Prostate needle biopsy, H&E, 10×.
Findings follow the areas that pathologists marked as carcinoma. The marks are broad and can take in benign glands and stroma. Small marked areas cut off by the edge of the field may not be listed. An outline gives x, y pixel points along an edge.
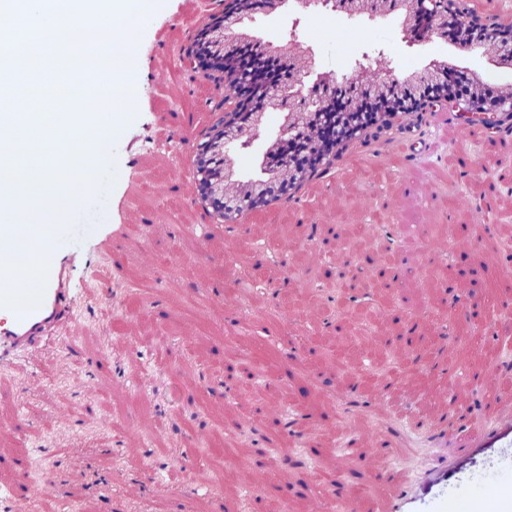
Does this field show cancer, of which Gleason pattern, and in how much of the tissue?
No carcinoma. Benign prostate.